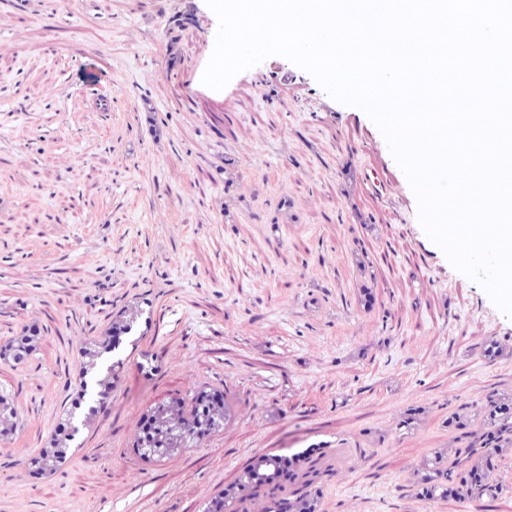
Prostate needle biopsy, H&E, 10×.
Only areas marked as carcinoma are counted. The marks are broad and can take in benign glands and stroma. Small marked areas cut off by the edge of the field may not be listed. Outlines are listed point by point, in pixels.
Adenocarcinoma, Gleason pattern 5 in under 5% and pattern 4 in under 5% of the tissue.
Pattern 5:
(0, 313) (0, 372) (21, 375) (40, 367) (50, 350) (47, 324) (36, 316)
(344, 137) (340, 142) (333, 193) (341, 236) (348, 252) (347, 288) (359, 314) (365, 316) (373, 311) (379, 294) (376, 290) (378, 265) (374, 254) (382, 248) (383, 232) (377, 217) (361, 200) (357, 190) (356, 166) (348, 139)
Pattern 4:
(0, 373) (0, 447) (16, 442) (22, 436) (30, 406) (23, 383)